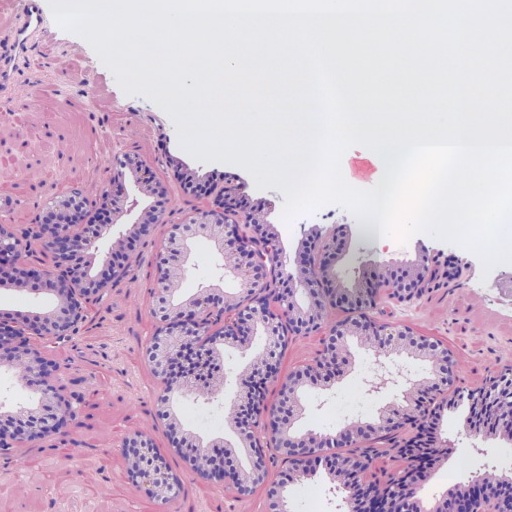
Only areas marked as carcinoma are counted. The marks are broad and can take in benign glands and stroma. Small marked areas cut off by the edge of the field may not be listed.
Prostate tissue from a needle core, H&E.
No carcinoma. Benign prostate.